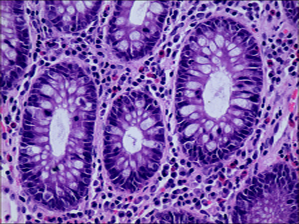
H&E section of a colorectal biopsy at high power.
Impression: low-grade intraepithelial neoplasia.